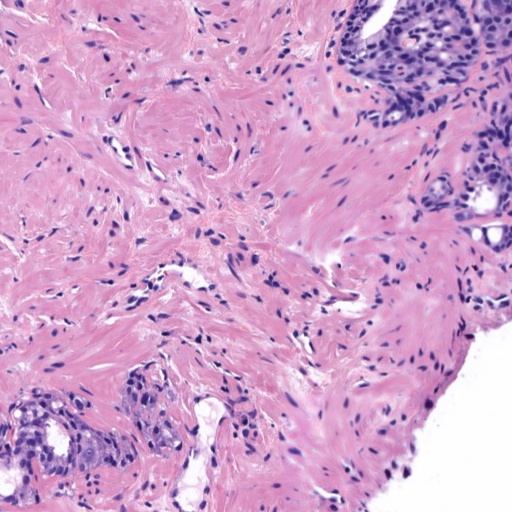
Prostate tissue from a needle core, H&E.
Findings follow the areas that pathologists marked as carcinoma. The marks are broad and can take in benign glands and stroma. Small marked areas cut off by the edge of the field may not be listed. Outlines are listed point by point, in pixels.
Prostatic adenocarcinoma, Gleason pattern 4 in about 20% of the tissue.
No cribriform glands.
Pattern 4:
(167, 361) (151, 355) (134, 367) (121, 395) (123, 420) (117, 427) (94, 427) (85, 419) (97, 411) (93, 402) (45, 384) (33, 386) (0, 416) (0, 474) (12, 475) (11, 488) (0, 490) (0, 508) (31, 511) (45, 502) (46, 489) (68, 478) (86, 478) (108, 468) (125, 474) (149, 459) (180, 459) (185, 434) (170, 408) (181, 401) (181, 391)
(356, 0) (337, 40) (342, 89) (383, 95) (377, 139) (430, 122) (474, 139) (466, 162) (422, 179) (419, 203) (446, 210) (465, 251) (510, 259) (511, 0)